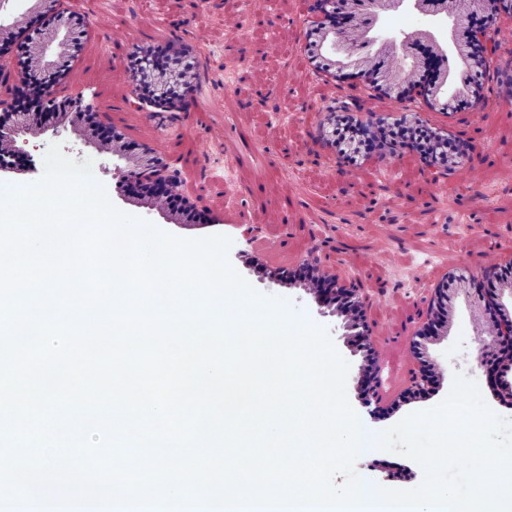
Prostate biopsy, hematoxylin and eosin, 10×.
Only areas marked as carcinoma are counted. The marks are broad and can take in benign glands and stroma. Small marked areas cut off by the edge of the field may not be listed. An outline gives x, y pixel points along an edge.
No carcinoma. Benign prostate.